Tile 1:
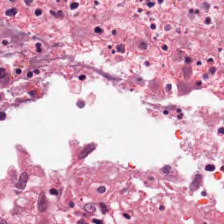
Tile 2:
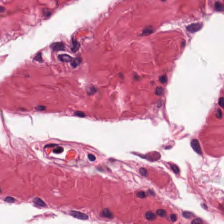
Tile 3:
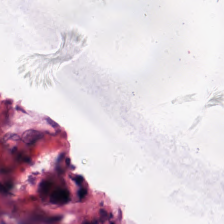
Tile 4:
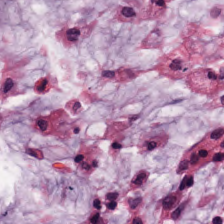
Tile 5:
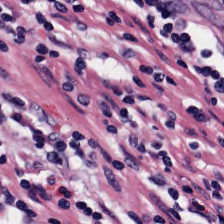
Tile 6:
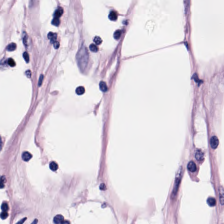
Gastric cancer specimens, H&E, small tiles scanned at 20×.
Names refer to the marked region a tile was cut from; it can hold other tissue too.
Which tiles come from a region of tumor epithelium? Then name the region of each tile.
None of them.
Tile 1: debris.
Tile 2: smooth muscle.
Tile 3: mucin.
Tile 4: mucin.
Tile 5: stroma.
Tile 6: adipose tissue.